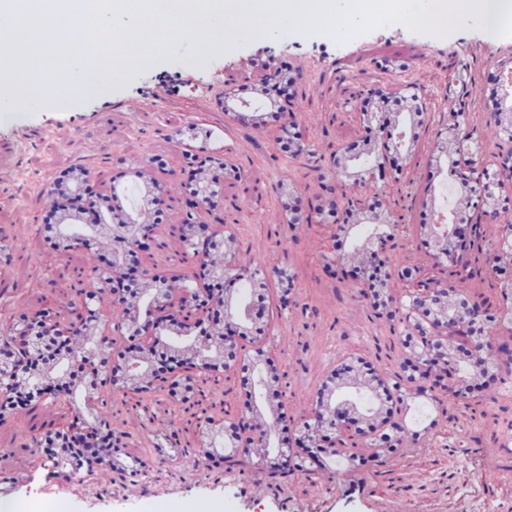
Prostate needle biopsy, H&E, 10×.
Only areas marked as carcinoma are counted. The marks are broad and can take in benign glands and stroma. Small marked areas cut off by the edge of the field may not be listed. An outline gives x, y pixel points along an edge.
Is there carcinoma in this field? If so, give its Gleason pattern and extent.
Yes: prostatic adenocarcinoma, Gleason pattern 4.
Pattern 4 in about 65% of the tissue.
Cribriform pattern: absent.
Pattern 4:
(511, 52) (483, 76) (476, 123) (483, 54) (472, 37) (454, 46) (407, 259) (392, 258) (410, 230) (388, 189) (425, 148) (434, 107) (419, 81) (370, 86) (357, 131) (322, 151) (305, 66) (262, 50) (212, 94) (217, 116) (168, 126) (147, 165) (55, 166) (34, 239) (94, 262) (86, 304) (73, 317) (36, 299) (0, 312) (0, 424) (65, 400) (63, 423) (32, 451) (45, 482) (83, 485) (102, 470) (121, 488) (154, 483) (105, 398) (149, 384) (194, 432) (204, 468) (255, 488) (346, 479) (454, 406) (511, 399); excluding (309, 223) (330, 237) (331, 244) (317, 258) (325, 276) (334, 285) (366, 289) (372, 321) (385, 329) (390, 345) (404, 357) (398, 366) (392, 366) (374, 350) (350, 348) (332, 367) (323, 368) (312, 406) (299, 419) (292, 415) (297, 379) (278, 348) (272, 311) (275, 296) (284, 318) (292, 310) (297, 292) (297, 270) (293, 267) (293, 260) (299, 256) (297, 238); excluding (185, 174) (185, 180) (181, 183) (181, 199) (186, 205) (186, 218) (181, 225) (182, 234) (179, 241) (185, 247) (185, 259) (192, 267) (167, 275) (148, 265) (148, 243) (155, 234) (158, 219) (166, 210) (177, 184); excluding (243, 125) (246, 130) (262, 132) (269, 136) (270, 150) (274, 156) (305, 169) (304, 175) (295, 172) (276, 172) (272, 175) (272, 199) (277, 207) (283, 242) (281, 249) (272, 259) (267, 276) (265, 250) (254, 243) (246, 230) (230, 217) (226, 207) (226, 197) (237, 188) (246, 185) (245, 170) (233, 152) (235, 142) (241, 137) (241, 130) (238, 127)